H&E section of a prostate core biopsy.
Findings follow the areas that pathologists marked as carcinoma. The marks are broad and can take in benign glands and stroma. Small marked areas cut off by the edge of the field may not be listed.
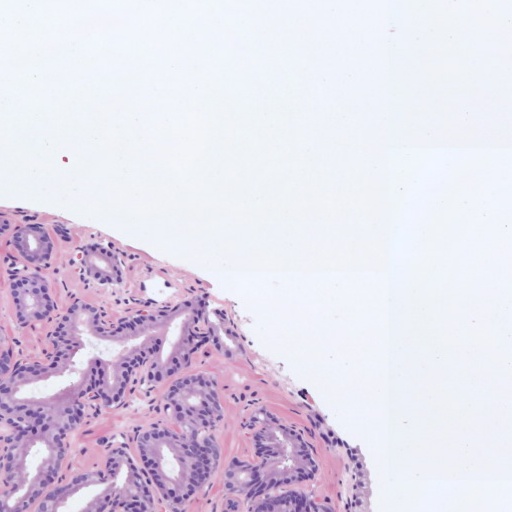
Diagnosis: prostatic adenocarcinoma
Gleason pattern 3: about 80% of the tissue